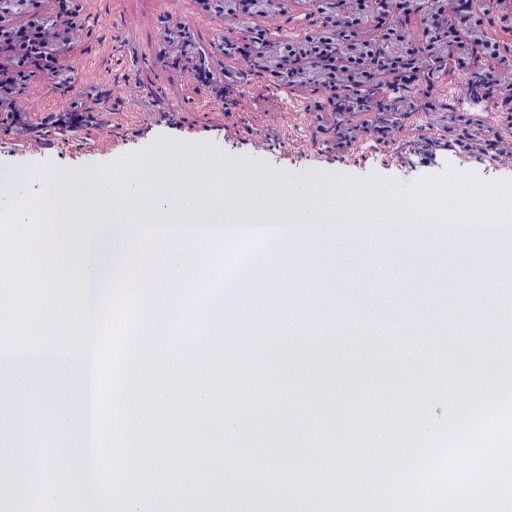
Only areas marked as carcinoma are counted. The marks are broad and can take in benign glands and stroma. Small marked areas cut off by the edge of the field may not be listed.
Prostate tissue from a needle core, H&E.
Adenocarcinoma, Gleason pattern 5 in nearly all of the tissue.